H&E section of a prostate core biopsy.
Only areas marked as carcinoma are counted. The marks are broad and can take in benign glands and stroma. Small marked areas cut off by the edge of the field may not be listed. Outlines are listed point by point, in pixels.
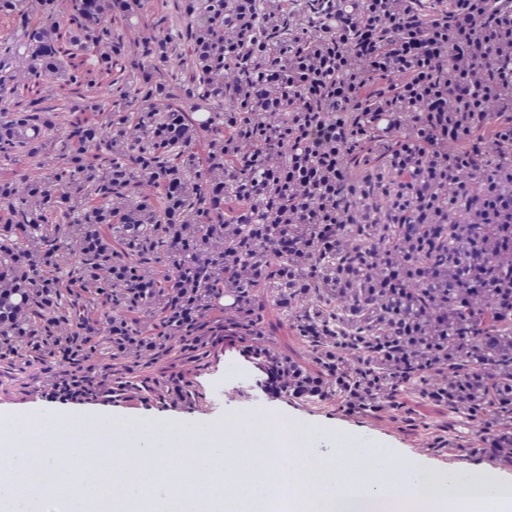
Diagnosis: adenocarcinoma of the prostate
Gleason pattern 5: nearly all of the tissue
Pattern 5:
0,0 0,395 142,404 257,359 417,457 511,477 511,0